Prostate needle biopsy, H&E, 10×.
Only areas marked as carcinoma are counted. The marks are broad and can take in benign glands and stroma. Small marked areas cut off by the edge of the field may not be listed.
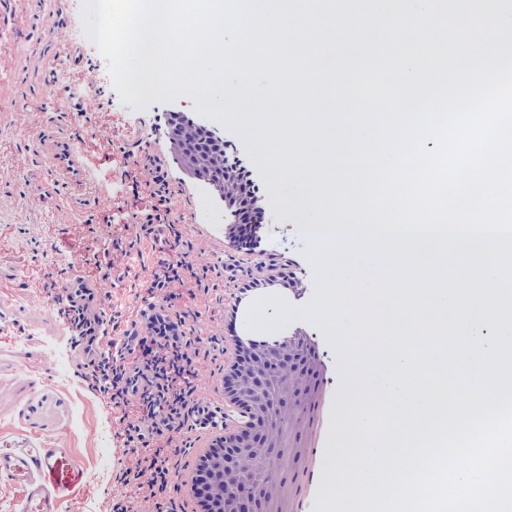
Benign prostatic tissue; no carcinoma.